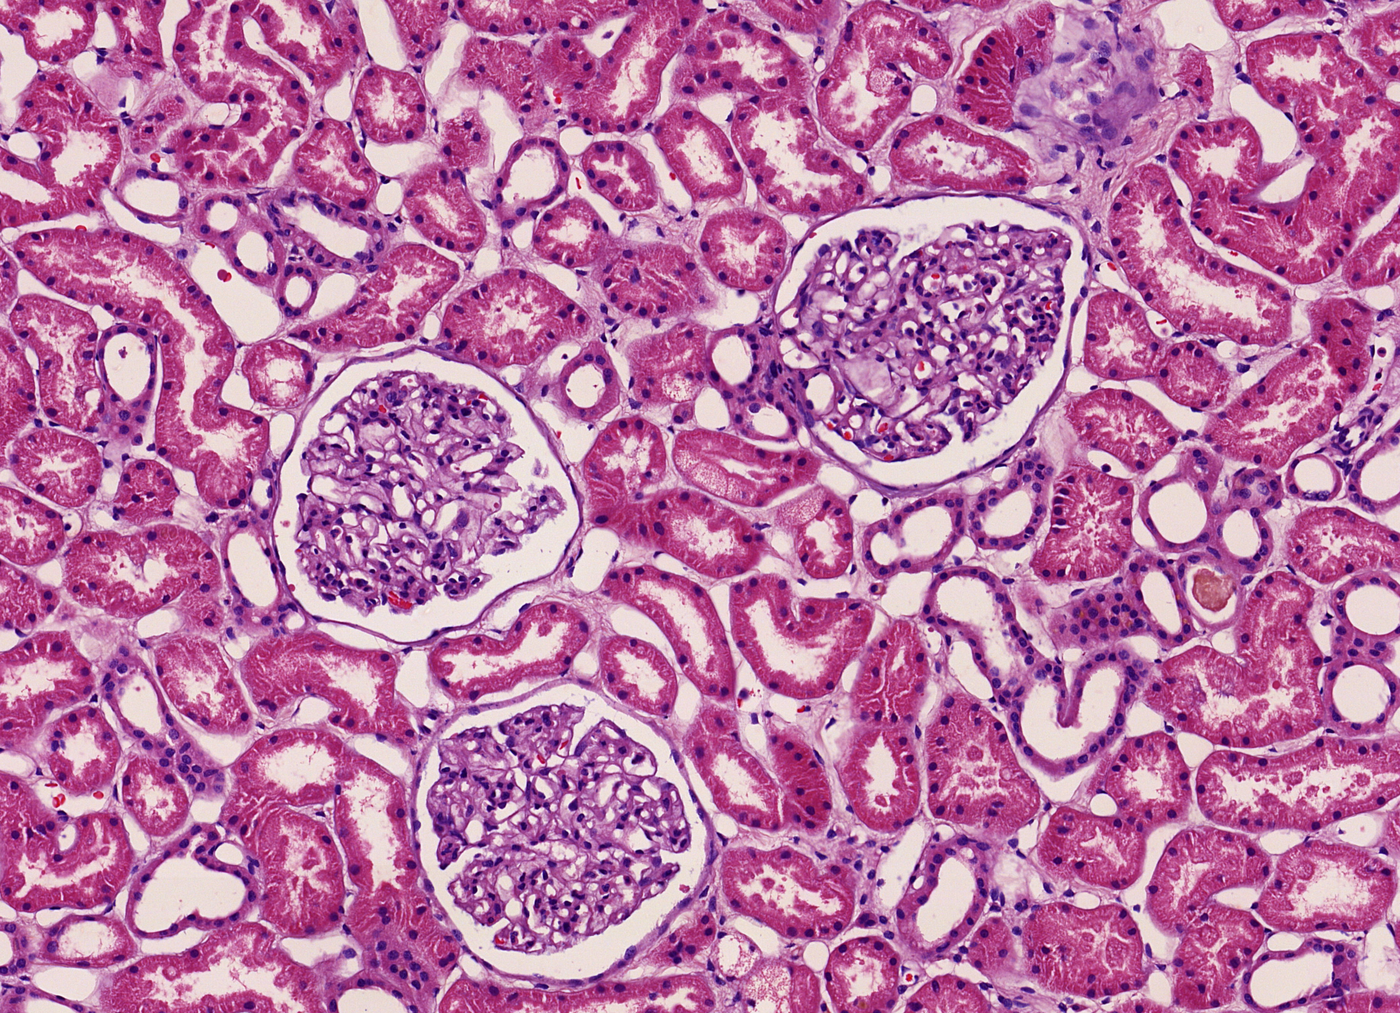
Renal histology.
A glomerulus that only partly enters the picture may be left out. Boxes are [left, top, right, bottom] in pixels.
3 glomeruli, none sclerotic.
Non-sclerosed:
- [269, 325, 594, 646]
- [407, 677, 721, 995]
- [768, 185, 1097, 501]